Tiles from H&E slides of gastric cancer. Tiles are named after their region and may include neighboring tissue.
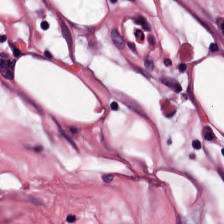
Adipose tissue.
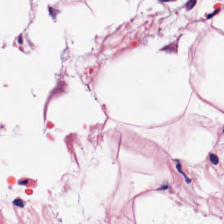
Adipose tissue.
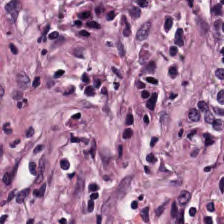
Stroma.
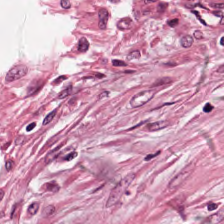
Stroma.